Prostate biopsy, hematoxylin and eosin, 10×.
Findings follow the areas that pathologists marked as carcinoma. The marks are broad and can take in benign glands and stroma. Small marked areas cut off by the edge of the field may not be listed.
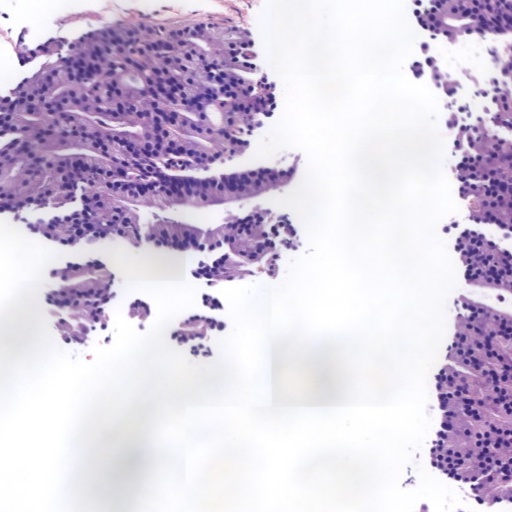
Diagnosis: adenocarcinoma
Gleason pattern 4: about 15% of the tissue